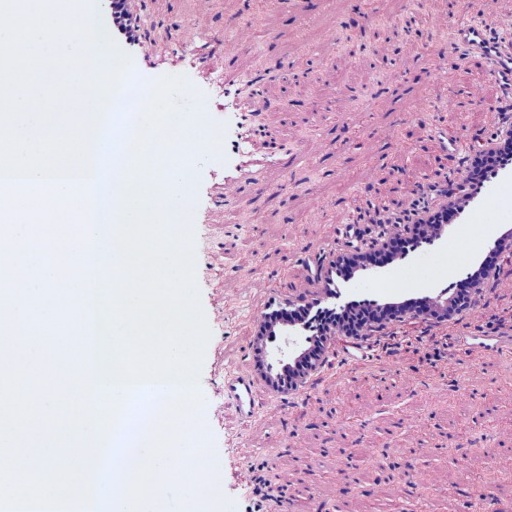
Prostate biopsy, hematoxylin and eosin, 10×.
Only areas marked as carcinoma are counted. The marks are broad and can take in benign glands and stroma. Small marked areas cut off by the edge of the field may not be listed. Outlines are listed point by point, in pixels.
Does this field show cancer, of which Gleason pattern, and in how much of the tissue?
No carcinoma. Benign prostate.